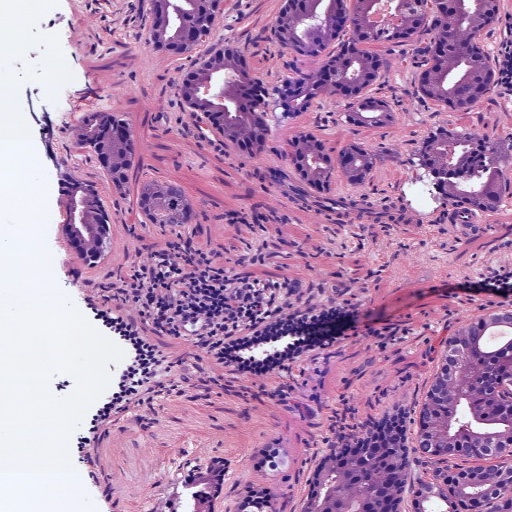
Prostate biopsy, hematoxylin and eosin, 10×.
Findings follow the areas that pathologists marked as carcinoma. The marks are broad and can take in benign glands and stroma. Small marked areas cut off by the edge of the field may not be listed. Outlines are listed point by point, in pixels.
Diagnosis: adenocarcinoma of the prostate
Gleason pattern 4: under 5% of the tissue
Pattern 4:
(386, 401) (307, 452) (292, 511) (404, 511) (410, 459) (401, 420)